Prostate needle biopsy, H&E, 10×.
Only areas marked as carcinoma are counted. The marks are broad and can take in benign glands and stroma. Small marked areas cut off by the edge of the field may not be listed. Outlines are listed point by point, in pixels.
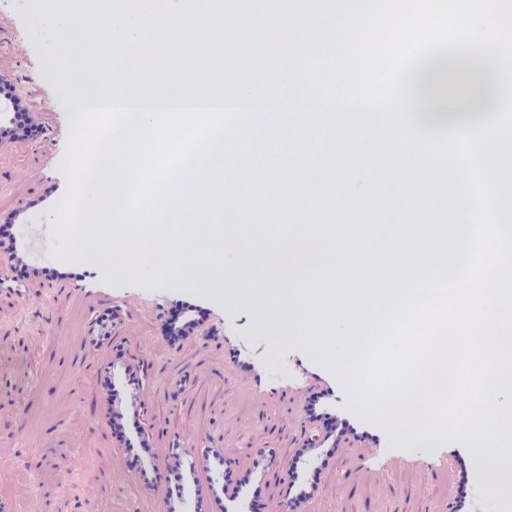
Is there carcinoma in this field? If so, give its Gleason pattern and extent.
Benign prostatic tissue; no carcinoma.